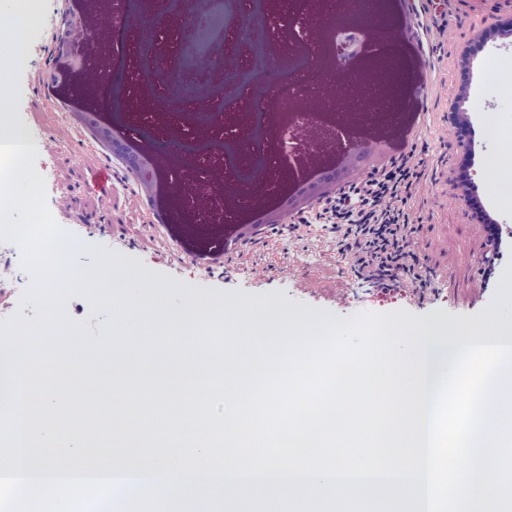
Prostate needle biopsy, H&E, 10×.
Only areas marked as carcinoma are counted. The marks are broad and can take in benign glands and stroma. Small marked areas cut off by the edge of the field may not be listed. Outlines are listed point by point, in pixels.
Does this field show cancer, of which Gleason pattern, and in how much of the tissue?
Benign prostatic tissue; no carcinoma.